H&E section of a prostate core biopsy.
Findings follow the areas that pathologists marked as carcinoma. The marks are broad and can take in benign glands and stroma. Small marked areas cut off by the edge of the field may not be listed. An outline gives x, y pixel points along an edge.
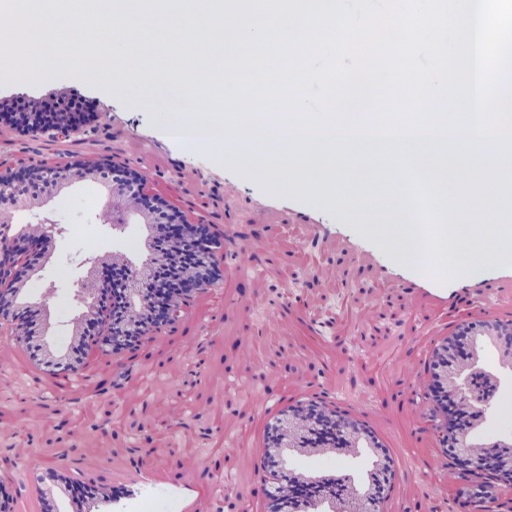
Benign prostatic tissue; no carcinoma.